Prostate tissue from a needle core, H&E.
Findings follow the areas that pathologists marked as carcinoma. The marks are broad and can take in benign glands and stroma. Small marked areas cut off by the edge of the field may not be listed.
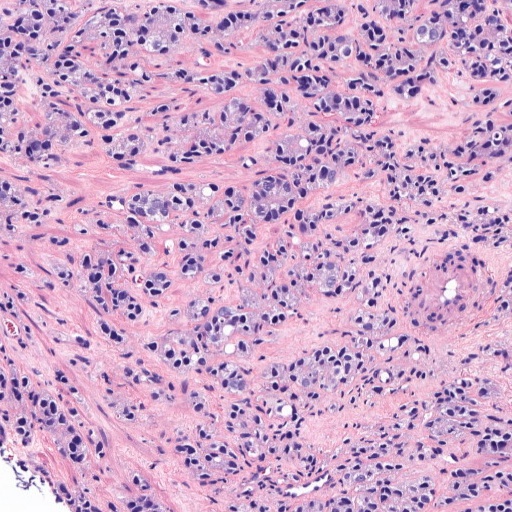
Prostatic adenocarcinoma, Gleason pattern 5 in about 60% of the tissue.